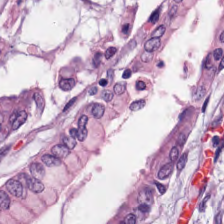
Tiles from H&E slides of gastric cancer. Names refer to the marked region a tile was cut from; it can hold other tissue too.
Region of normal gastric mucosa.
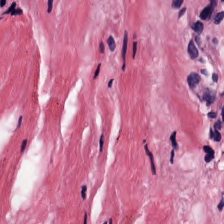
Region of smooth muscle.